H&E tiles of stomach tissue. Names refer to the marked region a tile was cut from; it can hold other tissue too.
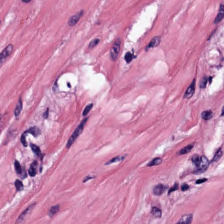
Tissue class: muscle.
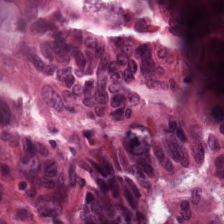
Tissue class: tumor epithelium.
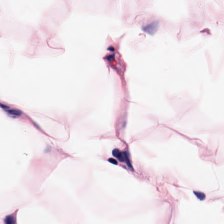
Tissue class: adipose tissue.
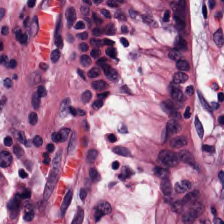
Tissue class: normal mucosa.
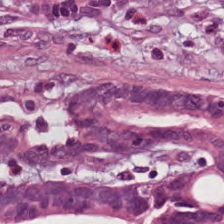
Tissue class: tumor epithelium.
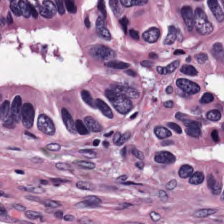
Tissue class: tumor epithelium.